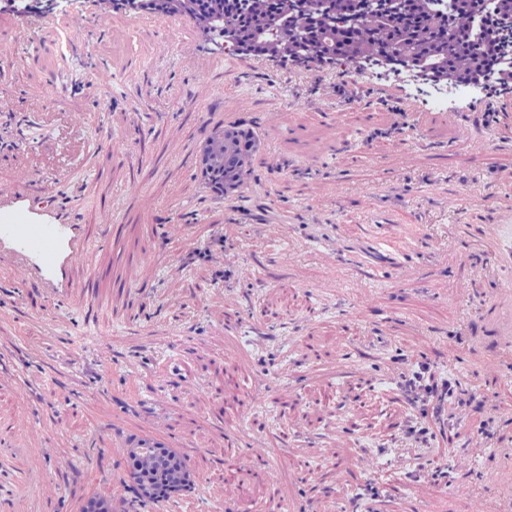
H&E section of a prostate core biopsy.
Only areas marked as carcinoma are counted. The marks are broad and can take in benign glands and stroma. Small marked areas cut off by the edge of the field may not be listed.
Adenocarcinoma, Gleason pattern 4 in about 15% of the tissue.